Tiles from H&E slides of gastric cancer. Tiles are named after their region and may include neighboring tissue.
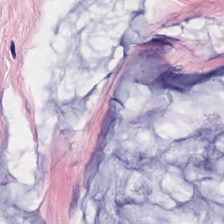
Region of mucus.